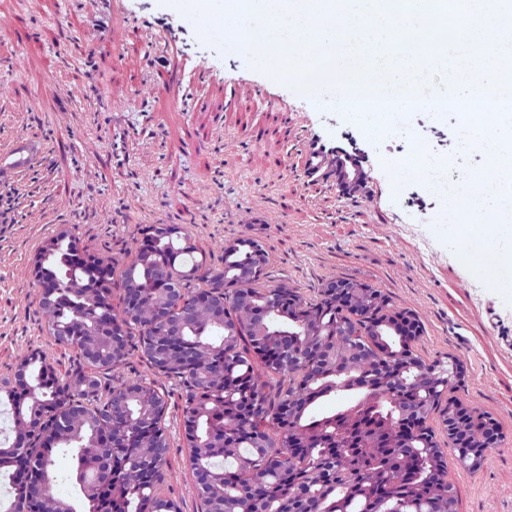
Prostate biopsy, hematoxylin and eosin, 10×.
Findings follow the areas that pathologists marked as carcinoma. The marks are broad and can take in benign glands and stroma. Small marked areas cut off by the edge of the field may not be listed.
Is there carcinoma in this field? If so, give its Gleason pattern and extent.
Yes: adenocarcinoma, Gleason pattern 4.
Pattern 4 in about 55% of the tissue.
Cribriform glands are present.